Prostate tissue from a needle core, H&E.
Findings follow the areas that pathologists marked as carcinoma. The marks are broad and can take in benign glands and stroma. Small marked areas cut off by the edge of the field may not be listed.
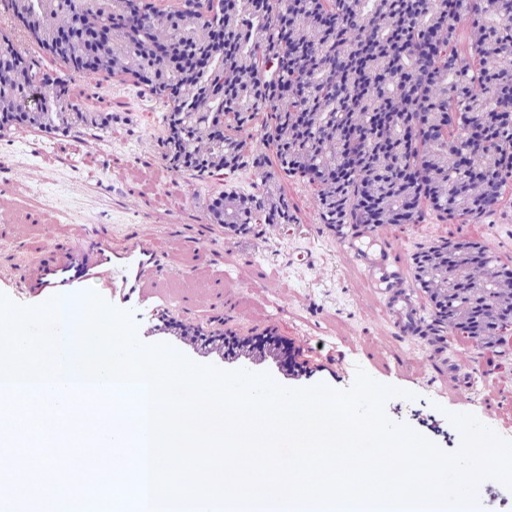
Diagnosis: adenocarcinoma of the prostate
Gleason pattern 4: about 80% of the tissue